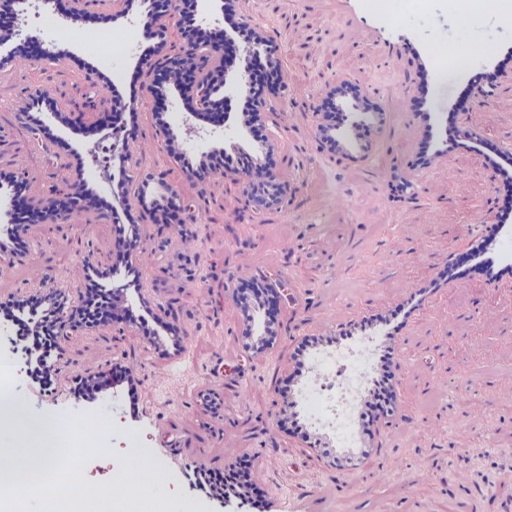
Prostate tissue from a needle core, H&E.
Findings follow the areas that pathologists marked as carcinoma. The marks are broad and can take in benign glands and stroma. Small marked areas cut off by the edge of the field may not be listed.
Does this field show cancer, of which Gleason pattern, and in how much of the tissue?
Benign prostatic tissue; no carcinoma.